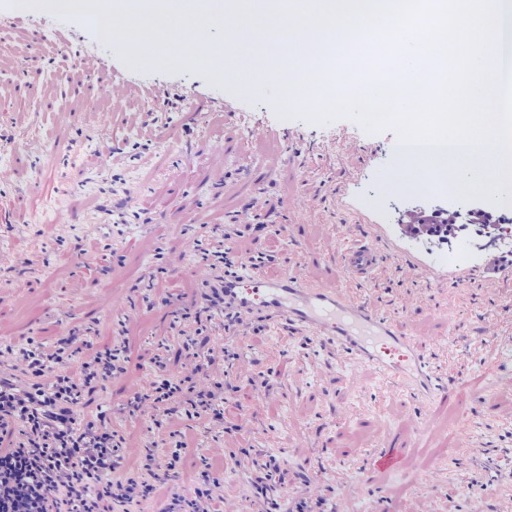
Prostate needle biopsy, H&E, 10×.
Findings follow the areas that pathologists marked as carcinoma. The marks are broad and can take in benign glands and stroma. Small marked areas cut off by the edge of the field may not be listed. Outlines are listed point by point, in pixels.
Diagnosis: adenocarcinoma
Gleason pattern 3: under 5% of the tissue
Pattern 3:
250,480 253,482 253,486 255,487 255,496 257,502 260,504 260,508 262,511 290,511 287,504 280,495 269,490 260,483 254,482 253,479